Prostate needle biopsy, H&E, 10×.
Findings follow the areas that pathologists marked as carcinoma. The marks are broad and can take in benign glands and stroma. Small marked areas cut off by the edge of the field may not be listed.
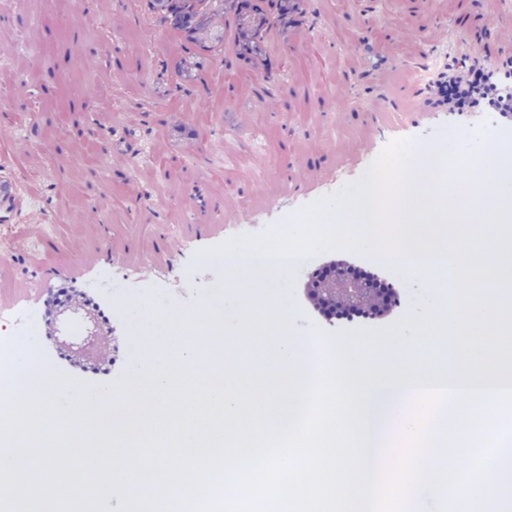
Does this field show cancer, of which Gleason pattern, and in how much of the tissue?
Yes: prostatic adenocarcinoma, Gleason pattern 4.
Pattern 4 in about 10% of the tissue.